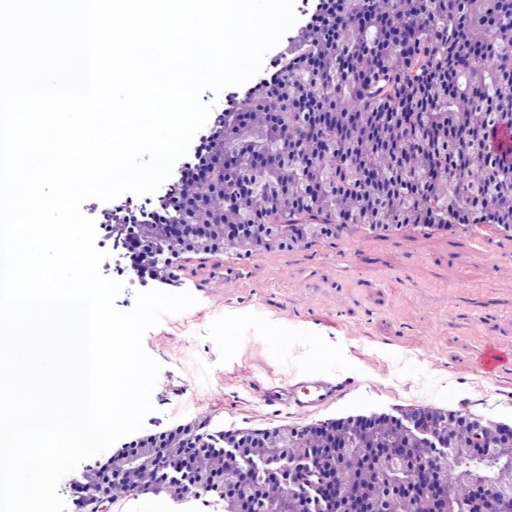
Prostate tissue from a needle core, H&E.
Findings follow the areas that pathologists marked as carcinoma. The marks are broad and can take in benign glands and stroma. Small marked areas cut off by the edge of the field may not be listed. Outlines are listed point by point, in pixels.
Prostatic adenocarcinoma, Gleason pattern 4 in about 35% of the tissue.
There is a cribriform component.
Pattern 4:
(511, 0) (332, 0) (193, 179) (179, 254) (511, 229)